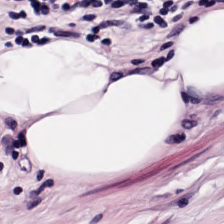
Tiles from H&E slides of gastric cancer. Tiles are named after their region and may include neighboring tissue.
Adipose tissue.
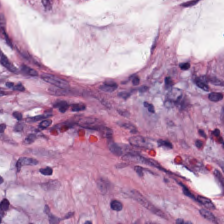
Stroma.
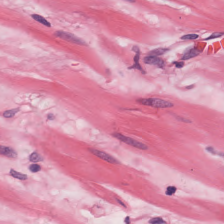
Smooth muscle.
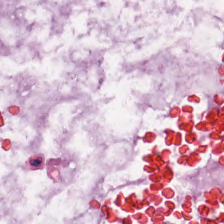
Mucin.